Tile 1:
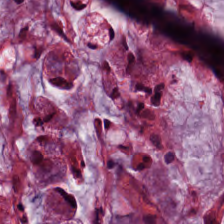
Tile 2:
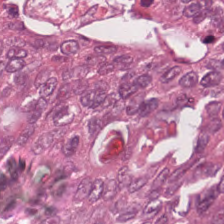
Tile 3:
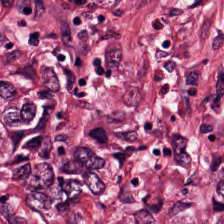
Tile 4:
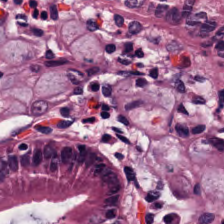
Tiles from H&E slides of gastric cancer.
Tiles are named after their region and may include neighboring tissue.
Tile 1: tumor epithelium.
Tile 2: tumor epithelium.
Tile 3: tumor epithelium.
Tile 4: normal mucosa.